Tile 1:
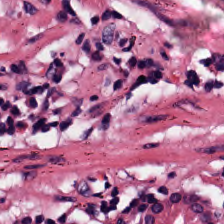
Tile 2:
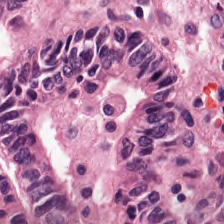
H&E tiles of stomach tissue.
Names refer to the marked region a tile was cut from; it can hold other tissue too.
Tile 1: stroma.
Tile 2: tumor epithelium.